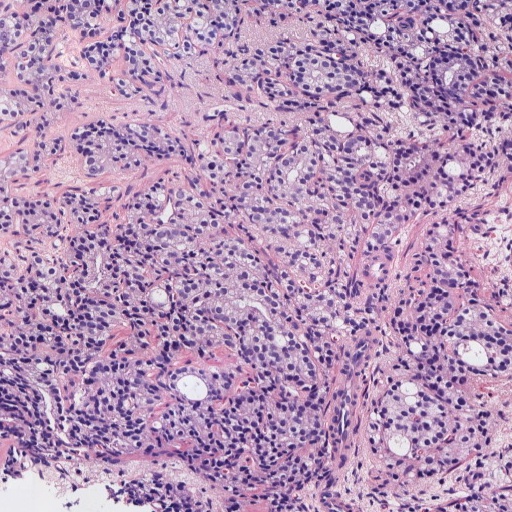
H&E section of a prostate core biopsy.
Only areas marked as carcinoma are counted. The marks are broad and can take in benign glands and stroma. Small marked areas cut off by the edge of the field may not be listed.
Adenocarcinoma, Gleason pattern 4 in nearly all of the tissue.